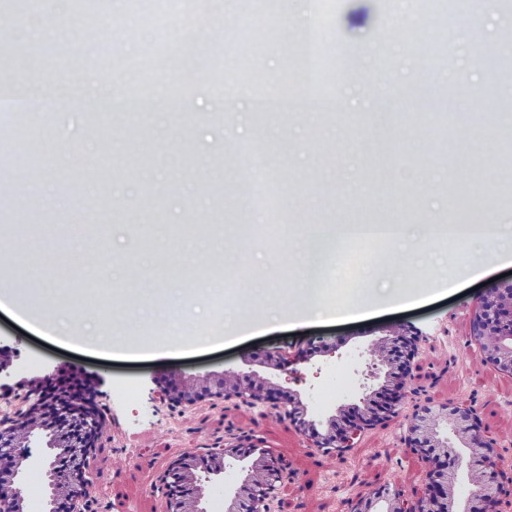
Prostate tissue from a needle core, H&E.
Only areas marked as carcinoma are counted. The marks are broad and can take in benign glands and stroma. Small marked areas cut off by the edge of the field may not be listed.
No carcinoma. Benign prostate.